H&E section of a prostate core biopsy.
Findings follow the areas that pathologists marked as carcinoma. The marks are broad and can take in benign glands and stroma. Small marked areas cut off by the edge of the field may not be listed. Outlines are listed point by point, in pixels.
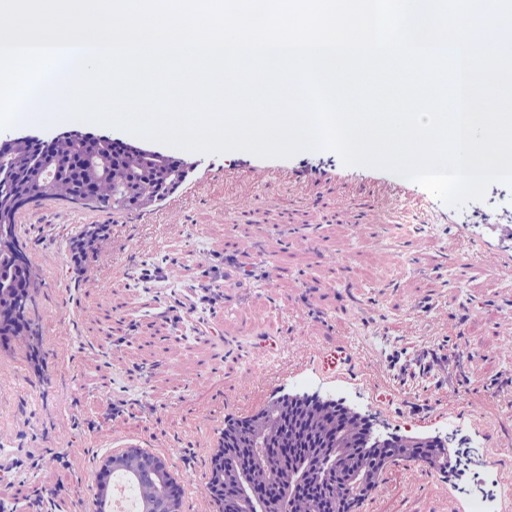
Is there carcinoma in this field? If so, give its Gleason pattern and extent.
Yes: adenocarcinoma, Gleason pattern 4.
Pattern 4 in about 30% of the tissue.
Cribriform glands are present.
Pattern 4:
(196, 169) (173, 175) (127, 145) (72, 127) (0, 137) (0, 361) (19, 368) (38, 393) (38, 372) (49, 355) (49, 310) (38, 289) (32, 215) (68, 208) (79, 215) (64, 274) (82, 292) (82, 306) (89, 306) (97, 286) (93, 252) (127, 227) (145, 226) (188, 197) (191, 176) (198, 178)
(97, 459) (97, 486) (111, 511) (128, 511) (128, 490) (137, 492) (139, 511) (194, 511) (213, 492) (177, 456) (148, 448) (107, 448)
(220, 423) (217, 495) (227, 511) (369, 511) (381, 487) (421, 470) (458, 490) (453, 475) (468, 463) (468, 441) (453, 426) (350, 412) (287, 383) (246, 394)